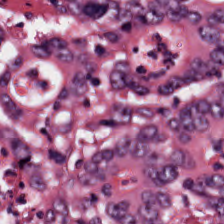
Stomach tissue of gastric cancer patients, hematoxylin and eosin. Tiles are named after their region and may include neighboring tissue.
Tumor epithelium.
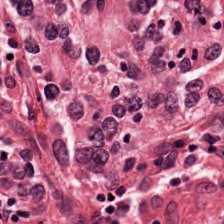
Tumor epithelium.
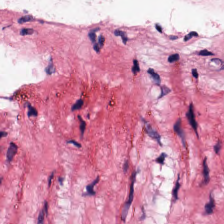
Muscle.
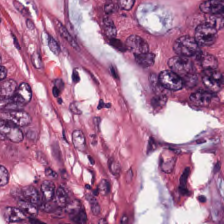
Tumor epithelium.